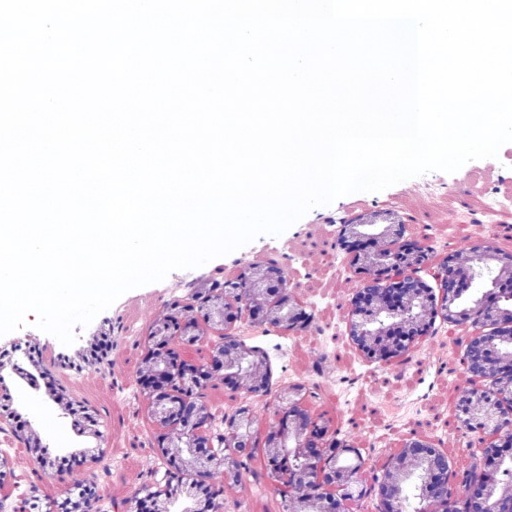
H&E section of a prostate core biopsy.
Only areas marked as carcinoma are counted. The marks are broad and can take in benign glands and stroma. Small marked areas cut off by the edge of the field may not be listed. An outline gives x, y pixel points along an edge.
Adenocarcinoma, Gleason pattern 3 in about 40% and pattern 4 in about 15% of the tissue.
Pattern 3:
211,340 203,365 216,423 256,500 268,511 365,511 370,464 362,443 351,436 313,440 309,406 288,397 255,339 224,334
458,234 419,275 344,298 348,339 377,379 377,511 511,511 511,244
Pattern 4:
278,262 250,256 171,286 140,317 127,365 131,415 142,447 164,473 207,477 210,483 228,466 206,434 210,409 203,398 203,366 202,371 183,358 183,351 219,331 257,329 266,336 290,337 313,326 314,312 301,286